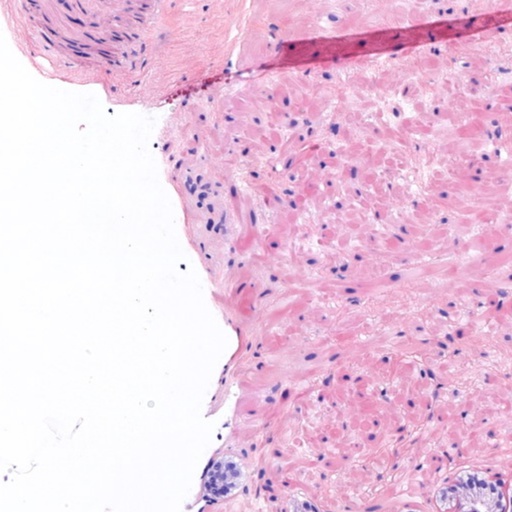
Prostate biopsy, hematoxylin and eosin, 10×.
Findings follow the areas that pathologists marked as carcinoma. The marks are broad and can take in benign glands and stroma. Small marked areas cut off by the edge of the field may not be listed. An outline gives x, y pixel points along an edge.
Diagnosis: prostatic adenocarcinoma
Gleason pattern 3: under 5% of the tissue
Pattern 3:
511,453 432,469 425,484 397,486 360,511 511,511